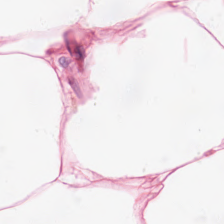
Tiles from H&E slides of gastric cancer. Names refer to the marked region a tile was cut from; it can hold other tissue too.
Region of adipose tissue.
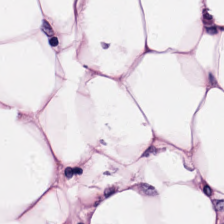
Region of adipose tissue.
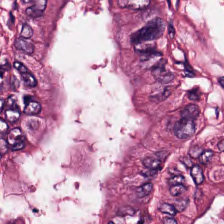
Region of tumor epithelium.
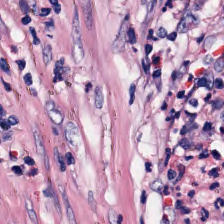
Region of stroma.